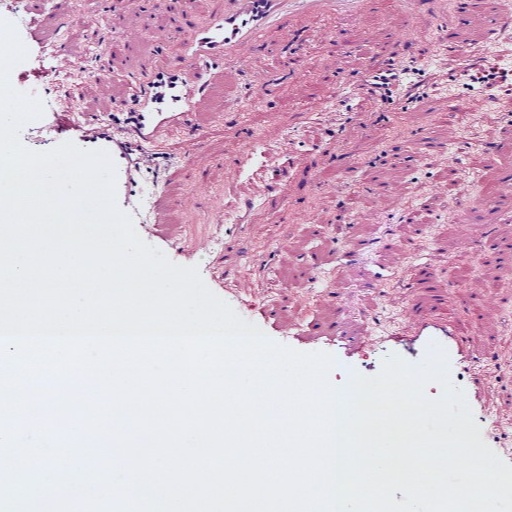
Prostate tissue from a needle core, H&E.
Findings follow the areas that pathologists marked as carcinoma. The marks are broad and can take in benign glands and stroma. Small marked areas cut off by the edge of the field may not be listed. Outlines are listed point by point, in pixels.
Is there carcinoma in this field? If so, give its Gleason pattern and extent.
Benign prostatic tissue; no carcinoma.